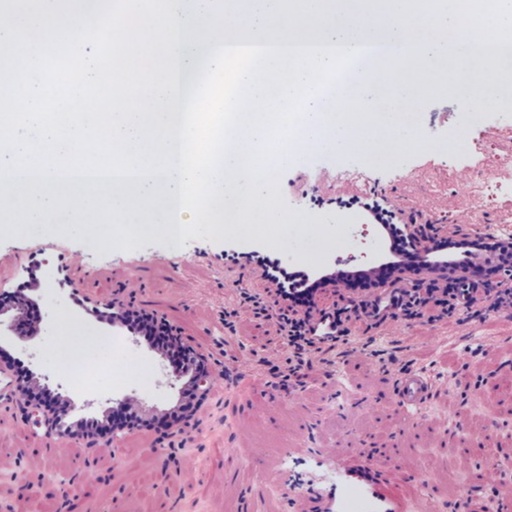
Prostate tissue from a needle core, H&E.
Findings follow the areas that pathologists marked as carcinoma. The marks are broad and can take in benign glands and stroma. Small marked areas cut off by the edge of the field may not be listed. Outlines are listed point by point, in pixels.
Benign prostatic tissue; no carcinoma.